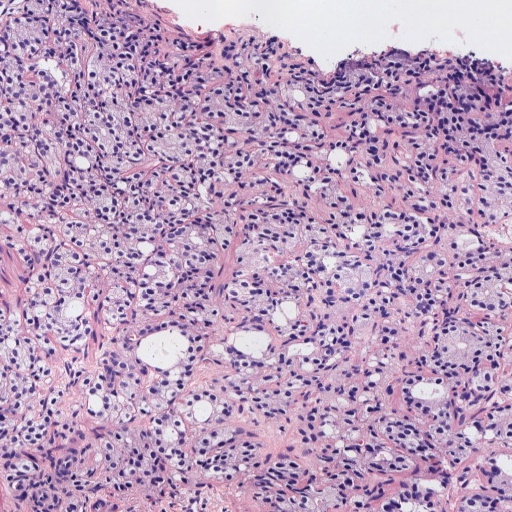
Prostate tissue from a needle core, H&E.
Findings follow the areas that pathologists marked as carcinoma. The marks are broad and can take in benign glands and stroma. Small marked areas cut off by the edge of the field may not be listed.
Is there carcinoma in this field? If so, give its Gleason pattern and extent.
Yes: prostatic adenocarcinoma, Gleason pattern 4.
Pattern 4 in nearly all of the tissue.